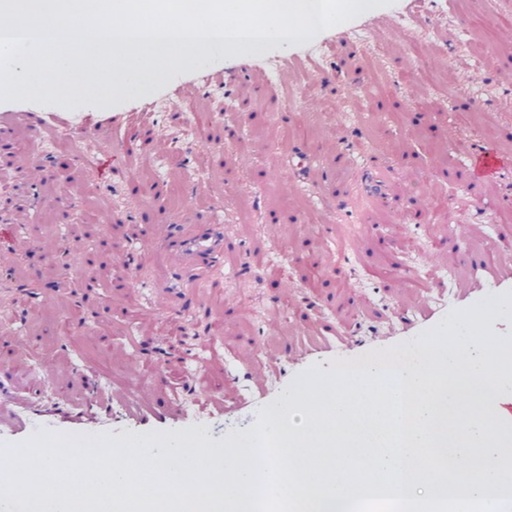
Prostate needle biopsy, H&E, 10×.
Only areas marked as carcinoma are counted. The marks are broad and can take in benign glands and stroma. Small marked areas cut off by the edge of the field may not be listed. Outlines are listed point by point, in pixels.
No carcinoma. Benign prostate.